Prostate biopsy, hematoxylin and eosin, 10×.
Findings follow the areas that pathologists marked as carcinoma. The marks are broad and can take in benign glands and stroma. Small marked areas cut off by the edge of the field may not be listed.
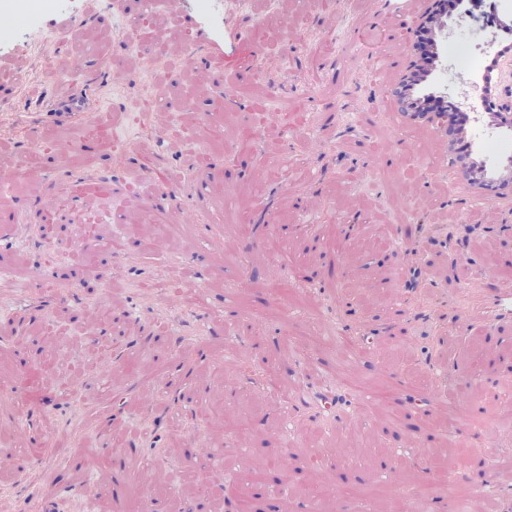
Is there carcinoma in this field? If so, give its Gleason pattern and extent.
Benign prostatic tissue; no carcinoma.